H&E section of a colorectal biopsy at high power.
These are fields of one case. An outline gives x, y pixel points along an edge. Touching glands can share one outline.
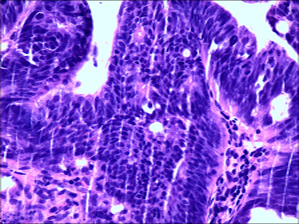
Tumor in the picture above:
0,0 0,155 92,170 89,223 206,223 220,136 206,69 268,155 229,223 255,206 298,217 298,64 274,41 257,50 212,0 124,0 107,81 82,97 87,3
277,0 268,11 267,18 273,30 298,53 298,0
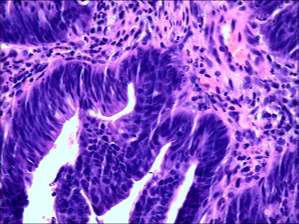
Tumor in the picture above:
0,42 41,45 64,42 71,31 77,35 88,33 96,2 0,0
223,122 215,114 172,108 171,92 180,89 183,74 171,66 167,51 138,47 136,57 120,63 70,60 37,78 0,121 0,223 21,223 28,203 22,175 37,166 76,112 82,122 78,158 61,167 55,179 58,223 86,223 92,212 102,214 124,199 168,142 161,168 138,198 130,223 165,223 171,195 193,164 193,183 173,223 199,223 228,143
298,149 284,155 272,174 233,196 226,223 298,223
255,0 257,17 266,21 260,26 260,32 269,53 288,59 298,58 298,0
Impression: adenocarcinoma.